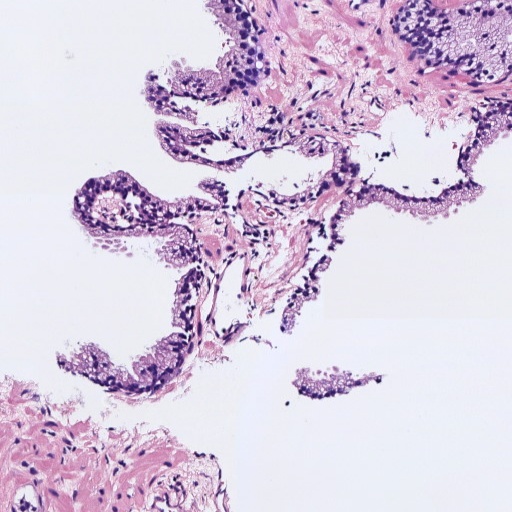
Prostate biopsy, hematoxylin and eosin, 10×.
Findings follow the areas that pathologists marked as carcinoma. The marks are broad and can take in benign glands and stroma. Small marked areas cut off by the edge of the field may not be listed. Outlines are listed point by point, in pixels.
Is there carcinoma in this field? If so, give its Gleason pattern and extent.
Benign prostatic tissue; no carcinoma.